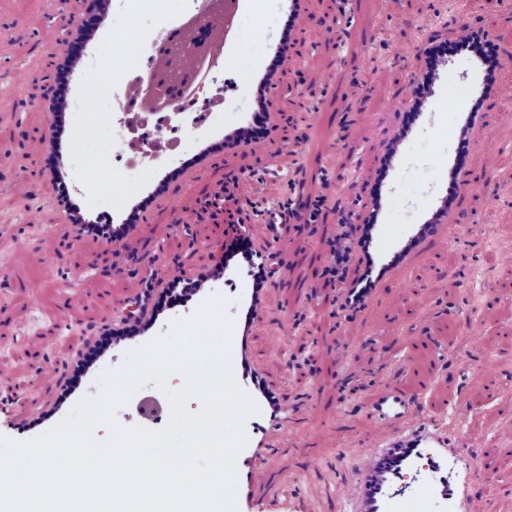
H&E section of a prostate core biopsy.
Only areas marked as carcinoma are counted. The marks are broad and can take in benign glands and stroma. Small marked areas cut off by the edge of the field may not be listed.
No carcinoma. Benign prostate.